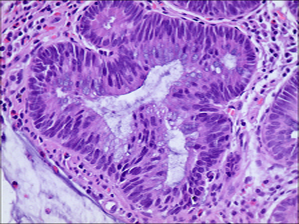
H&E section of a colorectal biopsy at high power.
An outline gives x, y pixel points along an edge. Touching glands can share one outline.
This is low-grade dysplasia (intraepithelial neoplasia).
Glands:
(97, 0) (79, 32) (113, 53) (48, 47) (29, 80) (26, 112) (42, 133) (119, 172) (129, 199) (176, 213) (221, 152) (228, 126) (217, 110) (243, 91) (253, 52) (233, 29) (181, 23) (135, 0)
(169, 0) (176, 7) (198, 14) (209, 12) (217, 17) (240, 14) (245, 9) (255, 6) (260, 0)
(298, 72) (277, 96) (275, 111) (266, 124) (268, 145) (275, 158) (298, 157)
(298, 196) (295, 195) (287, 197) (281, 201) (273, 210) (268, 220) (269, 223) (296, 223) (298, 221)